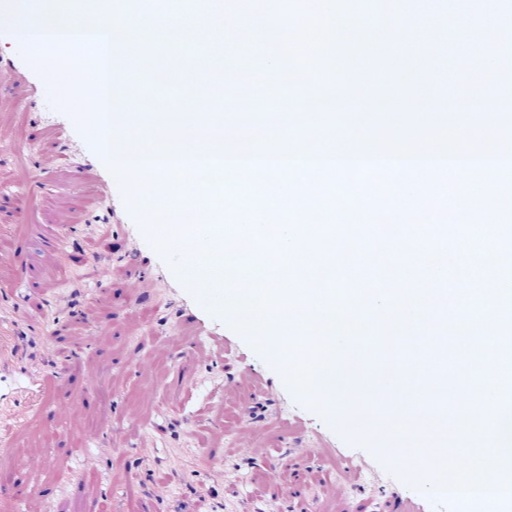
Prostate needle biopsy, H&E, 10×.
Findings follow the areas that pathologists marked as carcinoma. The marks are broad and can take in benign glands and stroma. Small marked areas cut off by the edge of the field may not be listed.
No carcinoma. Benign prostate.